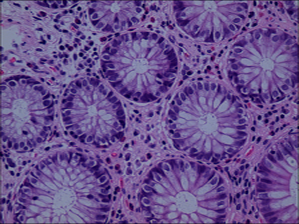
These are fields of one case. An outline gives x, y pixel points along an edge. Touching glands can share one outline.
Colorectal mucosa, biopsy, H&E.
Crypts in the picture above:
16,75 0,83 0,138 8,146 22,150 40,142 48,131 53,101 36,80
15,198 14,223 103,223 110,176 87,155 57,151 27,174
35,0 40,5 49,7 64,7 75,3 77,0
78,78 69,84 62,97 64,125 74,137 96,146 119,138 124,126 120,102 95,77
89,6 93,24 104,31 117,32 135,21 140,10 140,0 91,0
120,35 103,48 100,61 104,75 129,99 146,102 158,98 174,80 173,49 151,32
147,174 140,204 149,223 224,223 225,195 208,167 169,159
186,86 175,96 167,115 175,147 209,163 235,154 246,138 238,98 208,82
180,28 192,37 203,36 205,41 212,41 214,37 231,37 233,30 238,27 237,22 247,10 245,0 174,0
252,30 233,45 232,69 227,74 234,79 242,99 280,100 285,96 283,90 298,82 298,44 275,29
298,136 276,142 260,162 256,196 267,223 298,223
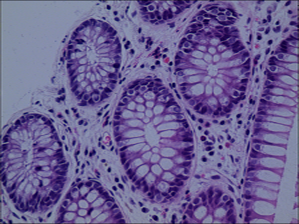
Crypts in the picture above:
25,114 0,140 0,180 19,210 33,211 39,204 56,202 67,163 50,121 40,114
56,223 124,223 114,200 98,182 92,180 81,183 67,195
95,19 81,23 68,45 67,71 80,105 107,97 119,72 120,47 115,30
147,76 124,88 112,122 127,175 164,202 187,177 192,136 172,95
141,6 141,12 144,17 144,20 158,24 162,23 165,19 170,18 174,14 188,7 196,0 138,0
206,5 193,16 180,41 176,82 197,112 228,116 244,97 249,59 233,25 237,13
232,200 220,191 209,188 188,206 180,223 235,223
298,32 271,53 244,180 244,223 298,223
Findings: benign colorectal glands without dysplasia.